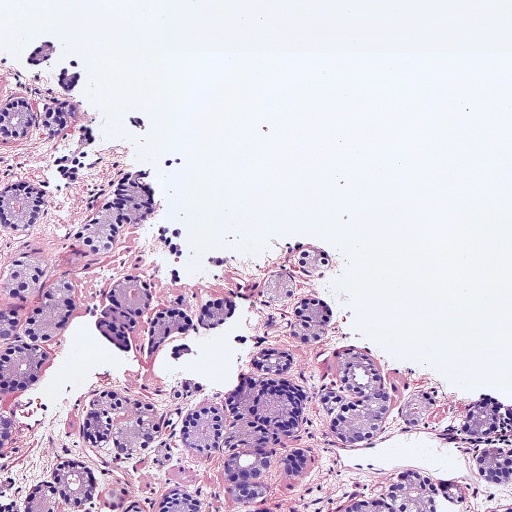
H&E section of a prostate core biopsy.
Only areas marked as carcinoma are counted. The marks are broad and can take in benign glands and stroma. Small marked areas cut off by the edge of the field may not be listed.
Prostatic adenocarcinoma, Gleason pattern 3 in under 5% and pattern 4 in under 5% of the tissue.